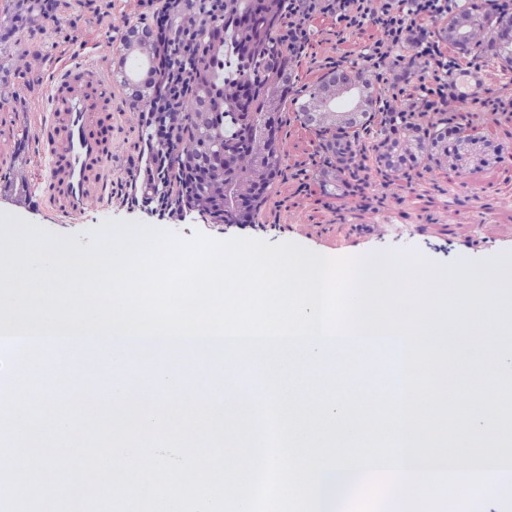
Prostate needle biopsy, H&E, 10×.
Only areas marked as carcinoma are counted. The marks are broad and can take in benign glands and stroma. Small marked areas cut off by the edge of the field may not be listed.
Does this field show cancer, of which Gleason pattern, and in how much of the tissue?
Yes: prostatic adenocarcinoma, Gleason pattern 4.
Pattern 4 in about 65% of the tissue.
Cribriform pattern: absent.